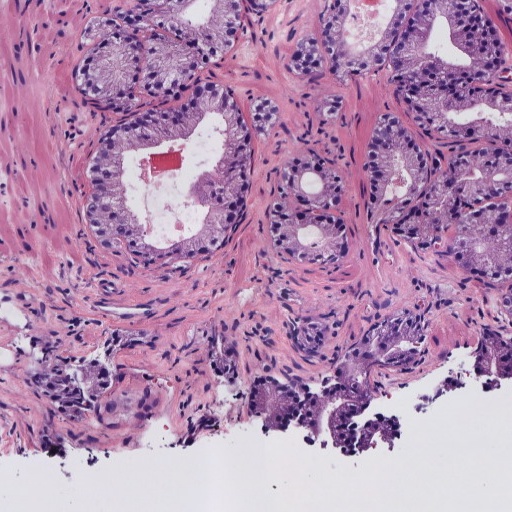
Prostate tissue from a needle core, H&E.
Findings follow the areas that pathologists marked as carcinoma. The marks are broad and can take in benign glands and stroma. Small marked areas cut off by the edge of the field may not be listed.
Prostatic adenocarcinoma, Gleason pattern 3 in about 60% of the tissue.